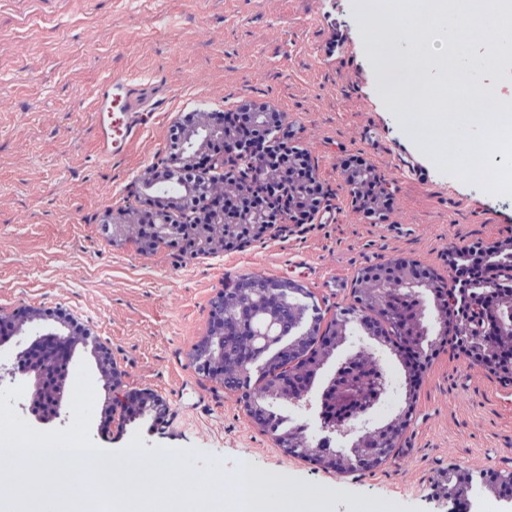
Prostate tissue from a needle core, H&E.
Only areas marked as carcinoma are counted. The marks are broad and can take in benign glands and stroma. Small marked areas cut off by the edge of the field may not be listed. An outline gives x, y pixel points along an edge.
Diagnosis: adenocarcinoma of the prostate
Gleason pattern 4: about 40% of the tissue
There is a cribriform component.
Pattern 4:
340,208 318,173 317,154 289,132 287,112 238,99 180,118 94,225 117,252 156,259 164,247 182,275 199,260 226,263 271,243 327,233
511,237 433,258 411,247 348,278 329,275 328,302 283,276 223,266 183,363 227,393 267,444 328,477 368,473 407,433 418,387 445,351 511,384
338,162 338,177 349,187 350,211 359,219 369,221 411,245 409,231 398,219 398,193 388,166 367,154 351,154